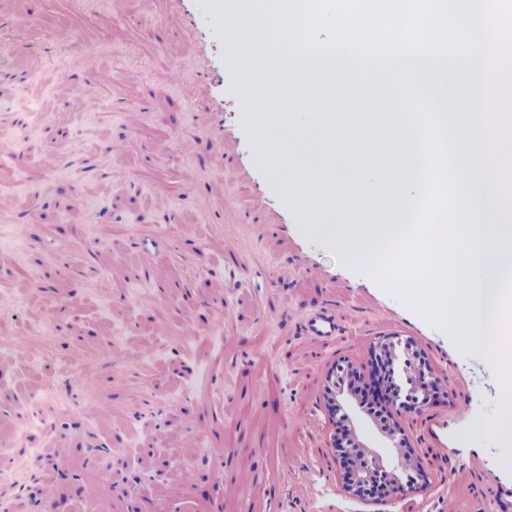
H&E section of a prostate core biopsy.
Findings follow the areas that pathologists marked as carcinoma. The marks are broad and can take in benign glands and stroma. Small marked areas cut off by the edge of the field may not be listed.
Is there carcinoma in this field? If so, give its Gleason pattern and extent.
No carcinoma. Benign prostate.